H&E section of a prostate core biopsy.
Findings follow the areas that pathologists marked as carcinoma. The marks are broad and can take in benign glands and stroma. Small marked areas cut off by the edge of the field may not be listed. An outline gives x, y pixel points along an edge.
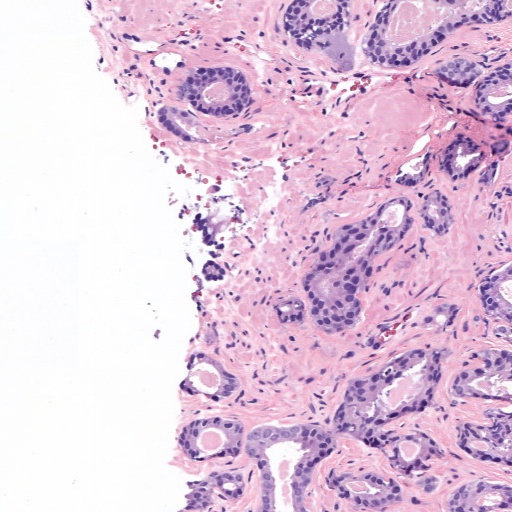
Diagnosis: adenocarcinoma
Gleason pattern 3: about 30% of the tissue
Pattern 3:
169,97 172,103 214,116 239,112 325,39 346,32 360,34 368,61 387,68 411,68 447,49 470,27 511,19 511,0 386,0 365,23 352,19 352,0 295,0 283,12 286,43 274,62 247,71 199,64 176,80
511,262 477,284 493,324 488,345 473,349 475,367 444,368 435,344 413,344 343,384 327,425 247,427 233,412 245,388 237,368 190,349 178,387 207,409 179,431 180,451 215,466 213,487 235,511 377,510 396,501 398,481 452,459 485,469 461,483 450,511 511,511